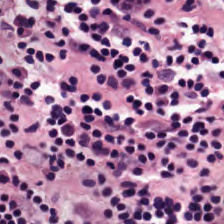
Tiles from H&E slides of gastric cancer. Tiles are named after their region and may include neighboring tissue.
Region of lymphocyte aggregate.
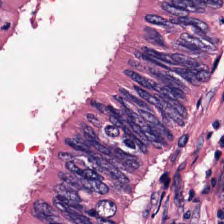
Region of tumor epithelium.
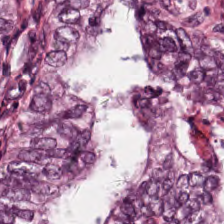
Region of tumor epithelium.
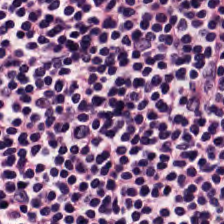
Region of lymphocyte aggregate.